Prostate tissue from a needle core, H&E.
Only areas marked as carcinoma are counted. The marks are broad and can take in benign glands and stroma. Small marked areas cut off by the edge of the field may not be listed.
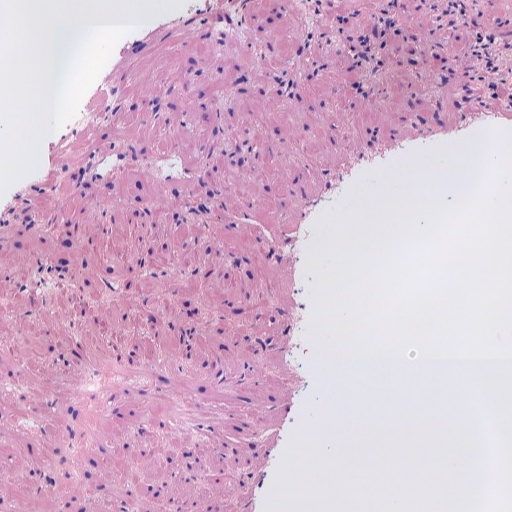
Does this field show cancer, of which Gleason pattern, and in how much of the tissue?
No carcinoma. Benign prostate.